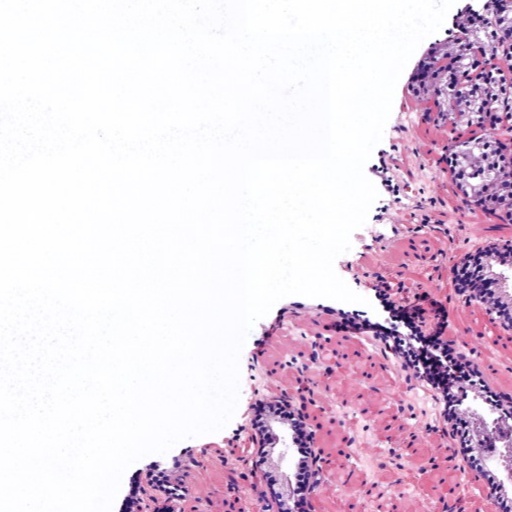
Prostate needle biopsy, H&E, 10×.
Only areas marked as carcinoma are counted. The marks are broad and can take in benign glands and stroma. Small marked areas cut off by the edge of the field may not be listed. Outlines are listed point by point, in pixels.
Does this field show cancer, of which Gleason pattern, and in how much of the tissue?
Yes: adenocarcinoma of the prostate, Gleason pattern 4.
Pattern 4 in about 20% of the tissue.
Cribriform pattern: absent.
Pattern 4:
(495, 0) (421, 78) (411, 167) (458, 216) (511, 241) (511, 0)